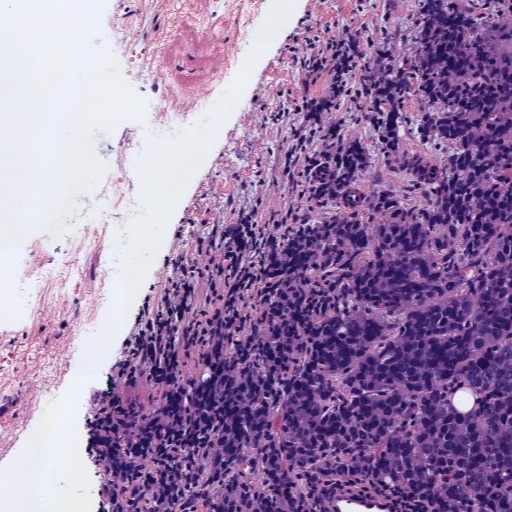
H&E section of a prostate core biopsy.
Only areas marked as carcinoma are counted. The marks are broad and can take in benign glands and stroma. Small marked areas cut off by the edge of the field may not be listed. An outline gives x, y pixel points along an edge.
Adenocarcinoma of the prostate, Gleason pattern 5 in about 60% of the tissue.
Pattern 5:
138,511 315,511 302,488 231,463 197,464 166,477
511,0 402,0 279,134 161,302 149,426 252,444 438,369 511,401